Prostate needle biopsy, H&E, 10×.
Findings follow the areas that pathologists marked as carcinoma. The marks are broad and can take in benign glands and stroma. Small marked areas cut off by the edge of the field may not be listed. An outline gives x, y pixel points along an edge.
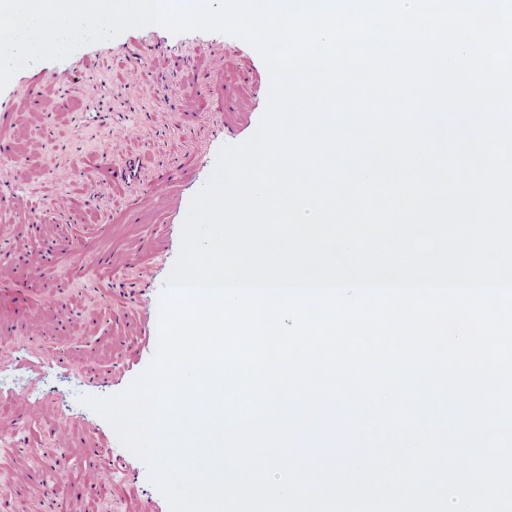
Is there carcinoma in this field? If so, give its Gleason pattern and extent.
Benign prostatic tissue; no carcinoma.